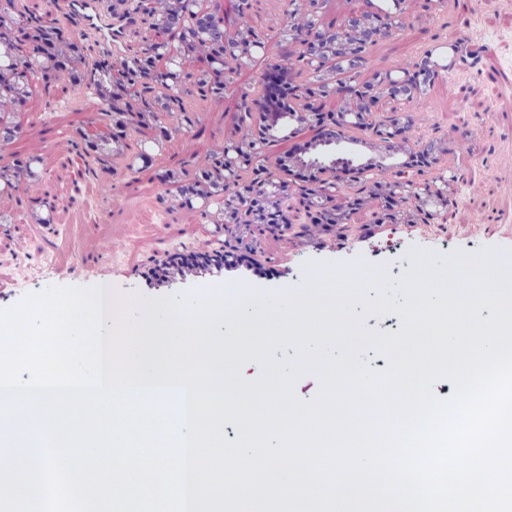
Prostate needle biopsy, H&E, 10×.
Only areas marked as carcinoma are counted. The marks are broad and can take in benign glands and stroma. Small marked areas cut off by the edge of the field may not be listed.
Adenocarcinoma of the prostate, Gleason pattern 4 in about 70% of the tissue.